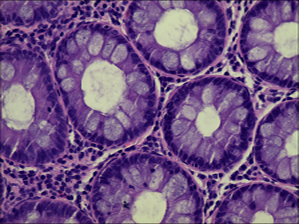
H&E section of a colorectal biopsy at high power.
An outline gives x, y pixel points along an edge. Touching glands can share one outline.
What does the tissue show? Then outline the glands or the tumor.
Bland colorectal crypts without dysplasia.
Crypts:
0,23 10,26 40,18 50,21 64,7 66,0 0,0
11,48 0,52 0,154 23,165 46,163 65,144 63,111 49,67 39,56
0,218 0,223 93,223 73,206 48,200 25,202
88,24 58,46 55,76 76,129 92,142 129,142 153,122 153,79 123,36 110,26
92,190 99,223 201,223 199,198 189,175 150,153 117,158
123,21 136,47 166,72 202,69 222,50 224,14 214,0 133,0
182,85 163,118 168,145 189,165 227,171 241,158 256,119 247,89 228,78 213,77
215,223 298,223 298,197 267,184 244,186 226,196
260,0 244,19 240,37 244,60 260,78 298,87 298,0
278,104 263,117 254,147 256,161 266,173 281,182 298,184 298,101